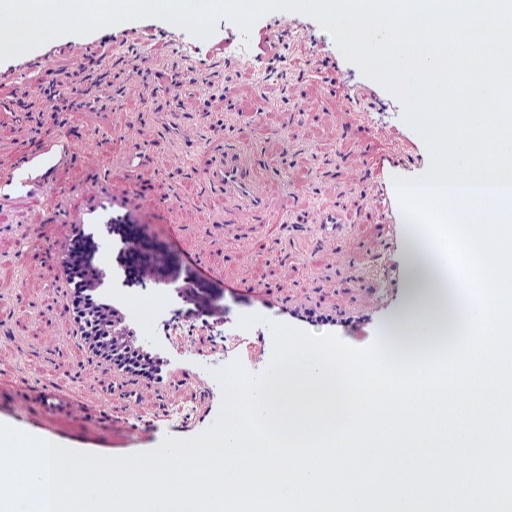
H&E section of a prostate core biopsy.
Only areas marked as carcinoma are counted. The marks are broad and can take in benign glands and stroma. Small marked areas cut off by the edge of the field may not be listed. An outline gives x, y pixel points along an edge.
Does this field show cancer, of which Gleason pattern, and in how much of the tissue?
No carcinoma. Benign prostate.